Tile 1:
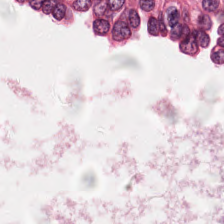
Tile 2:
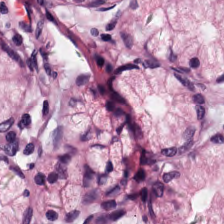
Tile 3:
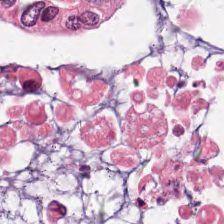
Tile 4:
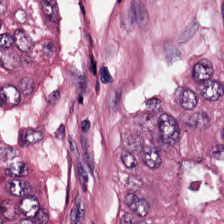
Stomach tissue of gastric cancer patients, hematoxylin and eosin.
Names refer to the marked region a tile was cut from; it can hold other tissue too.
Tile 1: mucin.
Tile 2: normal gastric mucosa.
Tile 3: mucin.
Tile 4: tumor epithelium.